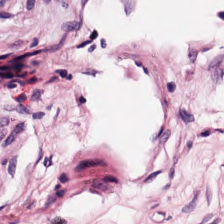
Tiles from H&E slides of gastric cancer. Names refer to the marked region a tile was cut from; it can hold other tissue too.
Stroma.
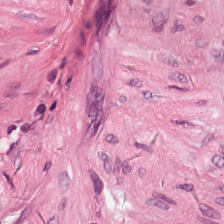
Smooth muscle.
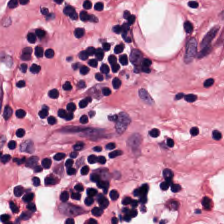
Lymphocyte aggregate.
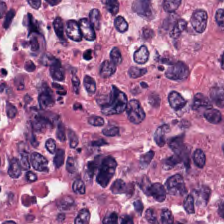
Tumor epithelium.
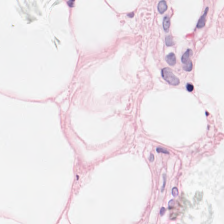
Adipose tissue.
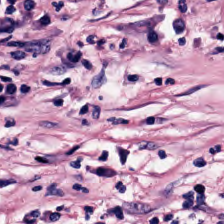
Stroma.